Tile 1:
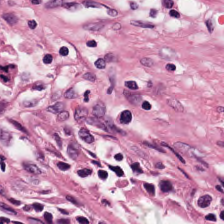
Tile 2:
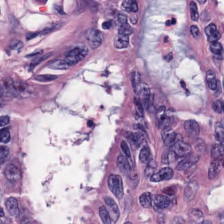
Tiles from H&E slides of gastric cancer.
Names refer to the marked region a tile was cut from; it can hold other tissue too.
Tile 1: stroma.
Tile 2: tumor epithelium.